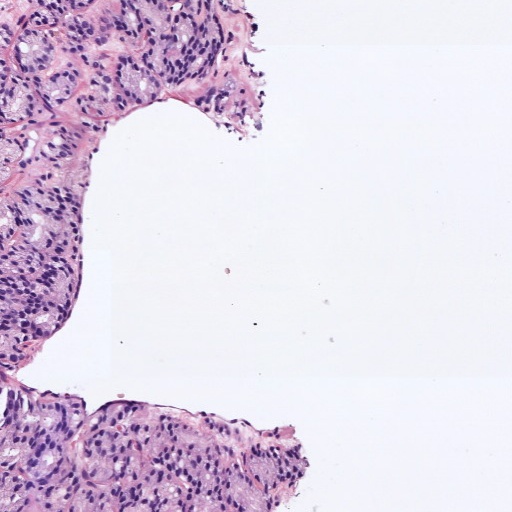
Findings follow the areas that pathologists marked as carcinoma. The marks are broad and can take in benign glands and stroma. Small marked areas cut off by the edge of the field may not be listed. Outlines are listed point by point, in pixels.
Prostate biopsy, hematoxylin and eosin, 10×.
Prostatic adenocarcinoma, Gleason pattern 4 in nearly all of the tissue.
Cribriform pattern: absent.
Pattern 4:
0,0 0,511 283,511 313,464 291,421 25,380 81,299 110,129 155,105 239,143 265,128 249,0